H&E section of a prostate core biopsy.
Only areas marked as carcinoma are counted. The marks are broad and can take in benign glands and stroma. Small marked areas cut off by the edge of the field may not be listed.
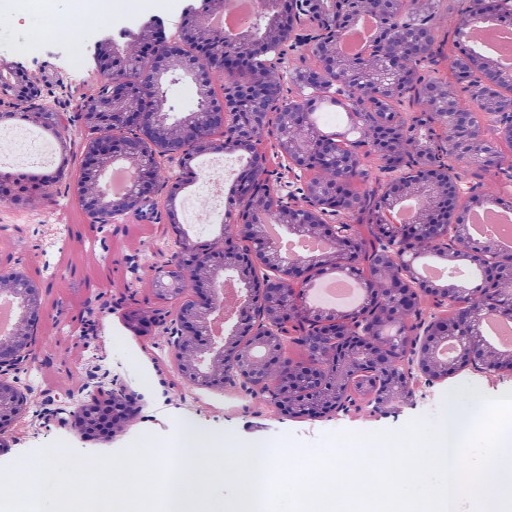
Diagnosis: adenocarcinoma of the prostate
Gleason pattern 3: nearly all of the tissue